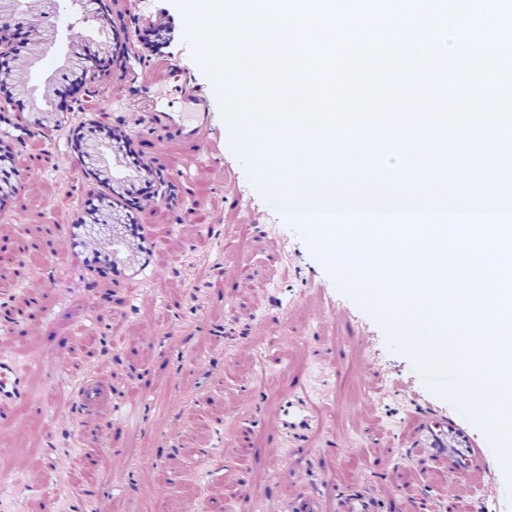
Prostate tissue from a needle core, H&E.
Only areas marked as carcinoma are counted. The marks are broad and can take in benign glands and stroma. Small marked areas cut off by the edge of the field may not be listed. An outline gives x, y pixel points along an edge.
No carcinoma. Benign prostate.